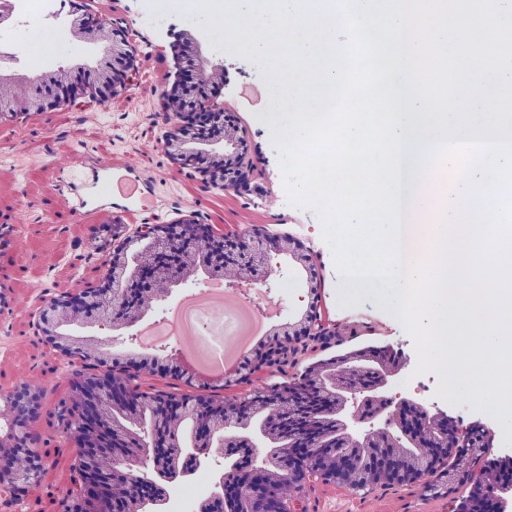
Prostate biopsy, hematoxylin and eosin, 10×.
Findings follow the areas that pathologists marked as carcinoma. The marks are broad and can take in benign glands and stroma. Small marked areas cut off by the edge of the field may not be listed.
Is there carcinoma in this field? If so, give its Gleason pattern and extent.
No carcinoma. Benign prostate.